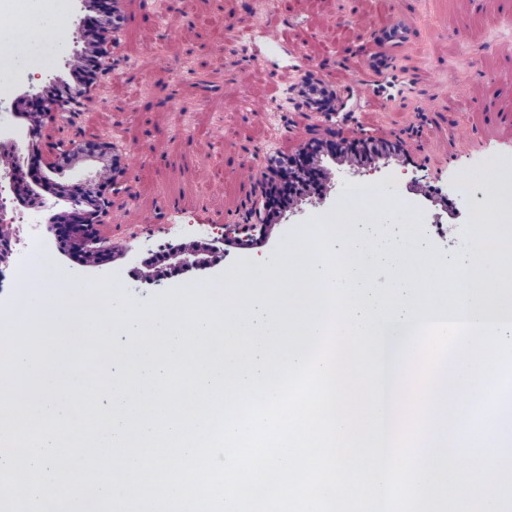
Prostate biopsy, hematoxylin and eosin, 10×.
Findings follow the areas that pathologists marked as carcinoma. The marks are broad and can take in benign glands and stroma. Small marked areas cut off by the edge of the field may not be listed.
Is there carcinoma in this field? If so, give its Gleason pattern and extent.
No carcinoma. Benign prostate.